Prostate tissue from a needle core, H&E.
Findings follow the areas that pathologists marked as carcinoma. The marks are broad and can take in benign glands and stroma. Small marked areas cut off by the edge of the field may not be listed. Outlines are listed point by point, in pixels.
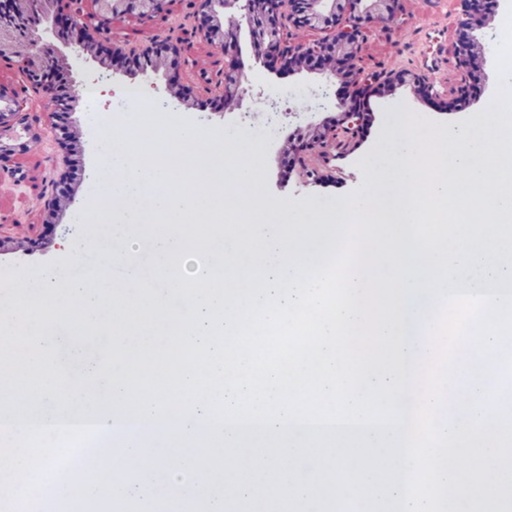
No carcinoma. Benign prostate.